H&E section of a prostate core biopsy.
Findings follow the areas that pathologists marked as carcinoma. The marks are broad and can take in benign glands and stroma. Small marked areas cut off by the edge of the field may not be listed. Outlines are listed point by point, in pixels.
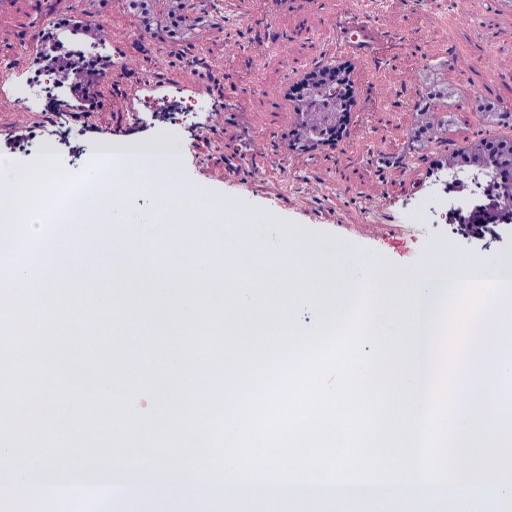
Adenocarcinoma, Gleason pattern 5 in about 50% of the tissue.
Pattern 5:
(13, 0) (28, 36) (20, 59) (0, 75) (0, 103) (23, 124) (63, 129) (101, 110) (99, 80) (137, 71) (147, 85) (208, 97) (213, 119) (205, 148) (222, 176) (255, 174) (257, 131) (273, 115) (290, 116) (287, 148) (304, 165) (327, 165) (346, 145) (362, 66) (322, 66) (283, 94) (234, 91) (246, 61) (276, 64) (301, 47) (301, 38) (276, 36) (259, 20) (315, 15) (322, 0) (246, 0) (240, 8) (229, 0)
(483, 0) (497, 29) (511, 40) (511, 52) (488, 67) (464, 62) (461, 67) (427, 67) (413, 76) (408, 136) (390, 174) (418, 174) (441, 161) (492, 161) (506, 174) (511, 204) (511, 0)